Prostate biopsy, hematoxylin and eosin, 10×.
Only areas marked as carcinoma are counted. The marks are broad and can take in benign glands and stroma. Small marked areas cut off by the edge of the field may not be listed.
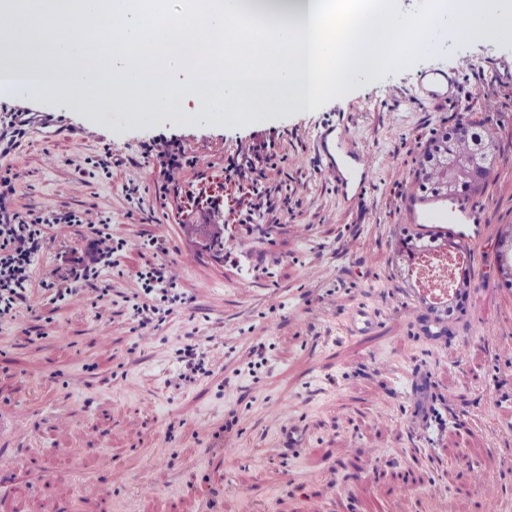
Diagnosis: adenocarcinoma of the prostate
Gleason pattern 4: about 10% of the tissue
Cribriform pattern: absent.